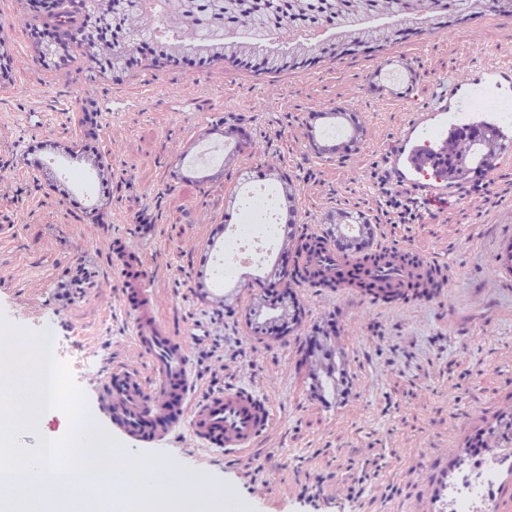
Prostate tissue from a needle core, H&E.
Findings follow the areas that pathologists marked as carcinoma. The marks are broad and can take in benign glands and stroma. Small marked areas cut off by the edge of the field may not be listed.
Prostatic adenocarcinoma, Gleason pattern 3 in about 30% and pattern 4 in under 5% of the tissue.